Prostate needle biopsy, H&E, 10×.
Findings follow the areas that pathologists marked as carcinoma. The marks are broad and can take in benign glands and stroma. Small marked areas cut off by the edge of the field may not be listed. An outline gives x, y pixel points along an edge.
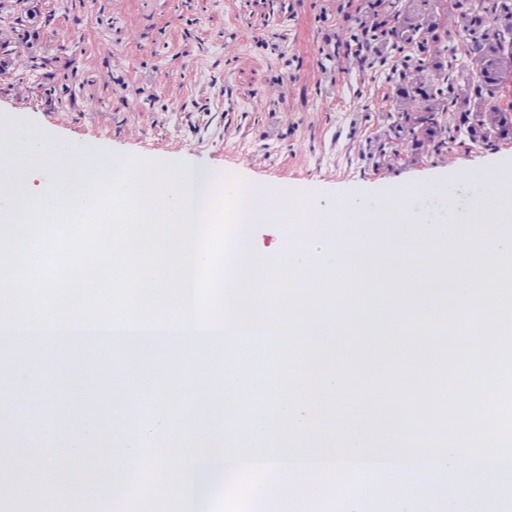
Adenocarcinoma of the prostate, Gleason pattern 5 in nearly all of the tissue.
Pattern 5:
0,0 2,75 119,146 349,164 511,138 511,0